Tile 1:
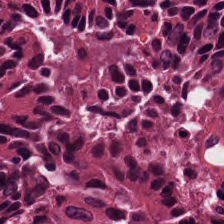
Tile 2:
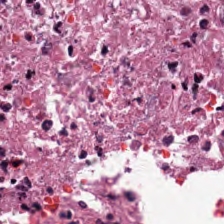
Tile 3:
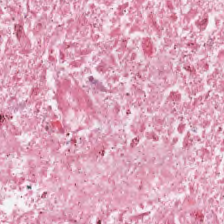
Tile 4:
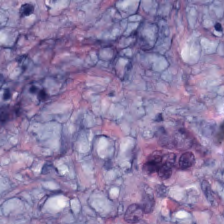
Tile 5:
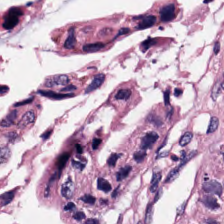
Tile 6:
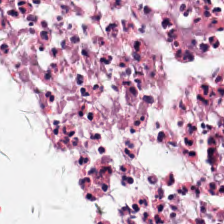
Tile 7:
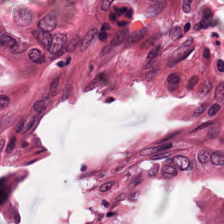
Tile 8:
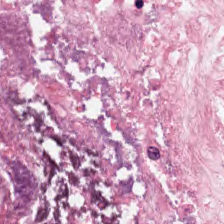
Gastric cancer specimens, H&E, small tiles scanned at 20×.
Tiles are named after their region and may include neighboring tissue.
Tile 1: tumor epithelium.
Tile 2: debris.
Tile 3: debris.
Tile 4: mucus.
Tile 5: tumor epithelium.
Tile 6: debris.
Tile 7: tumor epithelium.
Tile 8: debris.